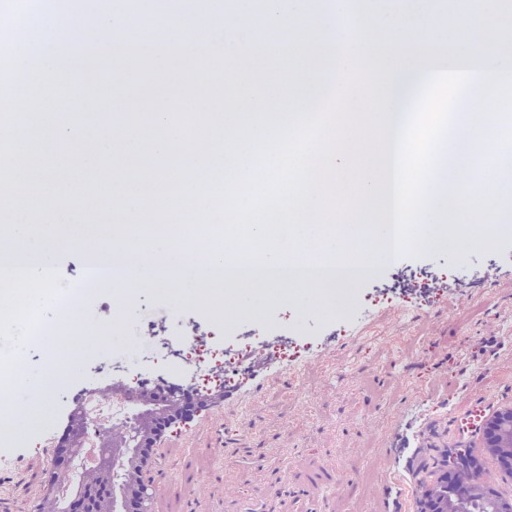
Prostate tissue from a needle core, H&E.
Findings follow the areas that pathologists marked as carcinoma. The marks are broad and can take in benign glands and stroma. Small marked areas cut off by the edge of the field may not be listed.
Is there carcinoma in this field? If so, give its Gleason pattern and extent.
Yes: prostatic adenocarcinoma, Gleason pattern 3.
Pattern 3 in about 40% of the tissue.